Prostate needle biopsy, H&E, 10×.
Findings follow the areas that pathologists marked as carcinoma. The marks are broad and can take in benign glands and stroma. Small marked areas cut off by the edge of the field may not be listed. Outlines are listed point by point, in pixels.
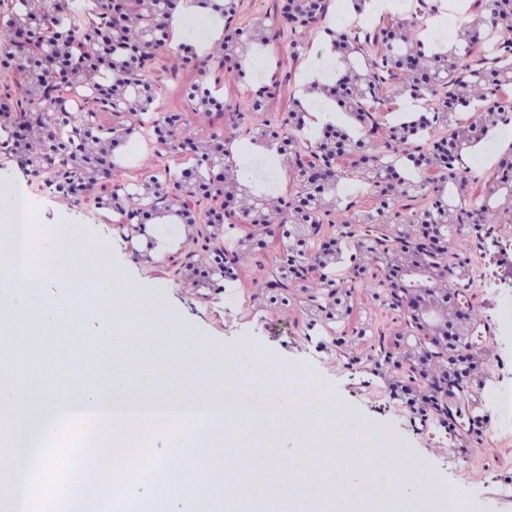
Adenocarcinoma of the prostate, Gleason pattern 4 in nearly all of the tissue.
Pattern 4:
0,0 1,172 116,231 218,325 298,345 445,454 473,446 499,349 485,288 511,289 511,138 488,165 468,151 511,128 511,0 375,18 348,0 346,25 337,0